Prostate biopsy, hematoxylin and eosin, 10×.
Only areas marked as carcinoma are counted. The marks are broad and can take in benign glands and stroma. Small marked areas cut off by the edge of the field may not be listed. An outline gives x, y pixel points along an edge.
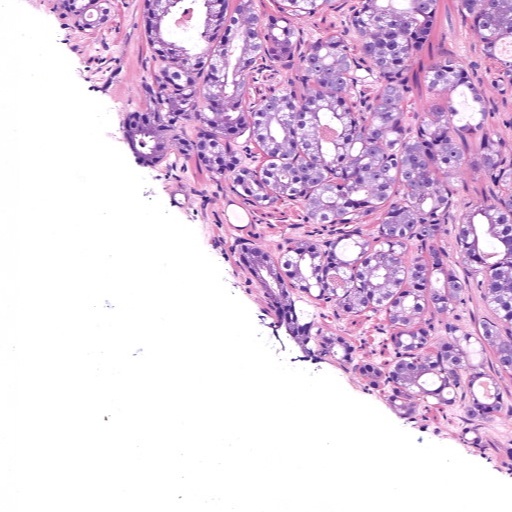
Adenocarcinoma of the prostate, Gleason pattern 4 in about 80% of the tissue.
No cribriform glands.
Pattern 4:
49,15 63,35 98,33 114,26 137,0 53,0
141,0 135,155 166,170 182,126 196,173 267,212 288,195 313,230 280,247 278,281 364,384 454,411 489,354 511,388 511,0 357,0 347,34 266,0